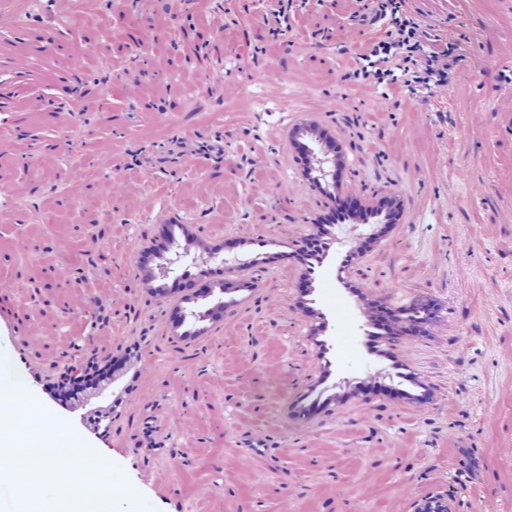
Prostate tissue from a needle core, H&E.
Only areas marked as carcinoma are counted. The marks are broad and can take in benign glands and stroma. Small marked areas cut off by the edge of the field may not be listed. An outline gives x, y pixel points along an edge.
No carcinoma. Benign prostate.